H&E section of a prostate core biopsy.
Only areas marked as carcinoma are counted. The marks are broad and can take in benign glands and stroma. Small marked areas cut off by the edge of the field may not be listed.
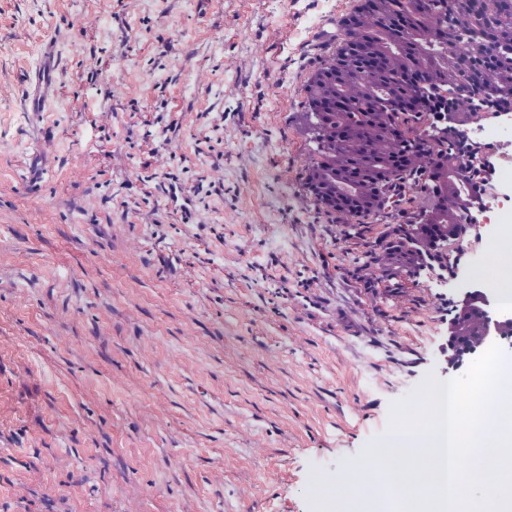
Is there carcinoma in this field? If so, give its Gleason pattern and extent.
Yes: adenocarcinoma, Gleason pattern 4.
Pattern 4 in about 20% of the tissue.
Cribriform pattern: absent.